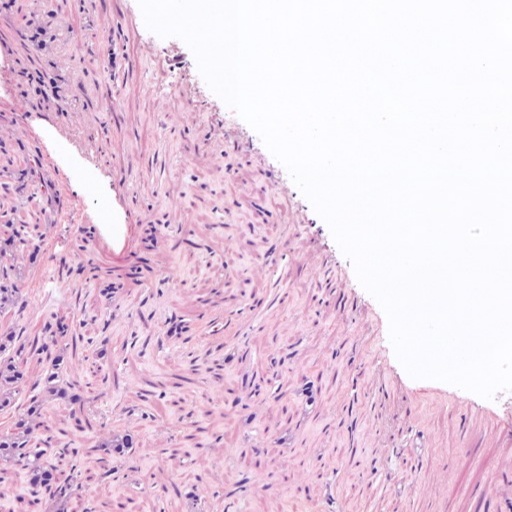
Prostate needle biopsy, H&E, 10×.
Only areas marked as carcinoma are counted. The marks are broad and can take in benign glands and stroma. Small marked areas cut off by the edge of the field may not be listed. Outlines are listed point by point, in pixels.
Adenocarcinoma, Gleason pattern 5 in about 25% of the tissue.
Pattern 5:
0,191 0,511 291,511 122,357 37,215